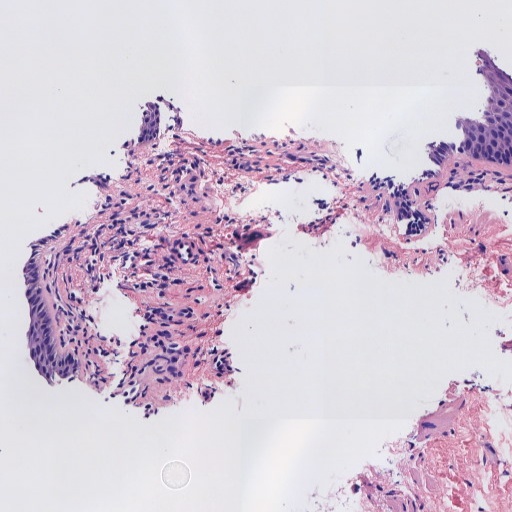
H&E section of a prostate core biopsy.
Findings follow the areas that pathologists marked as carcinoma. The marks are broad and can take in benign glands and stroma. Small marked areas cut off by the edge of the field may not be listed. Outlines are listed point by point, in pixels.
Benign prostatic tissue; no carcinoma.